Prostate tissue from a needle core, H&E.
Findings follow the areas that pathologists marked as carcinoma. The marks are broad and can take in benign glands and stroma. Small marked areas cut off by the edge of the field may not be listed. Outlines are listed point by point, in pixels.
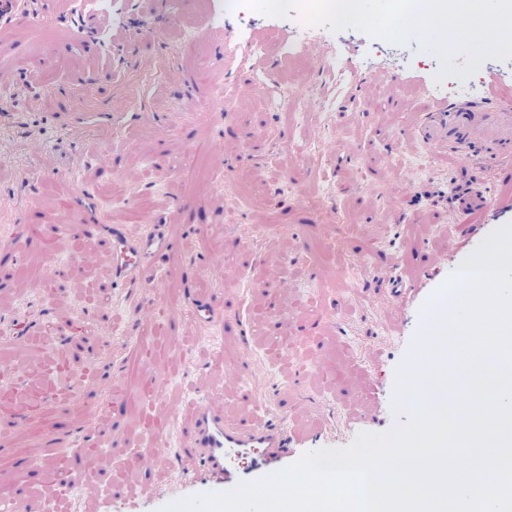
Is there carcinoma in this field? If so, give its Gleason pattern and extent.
No carcinoma. Benign prostate.